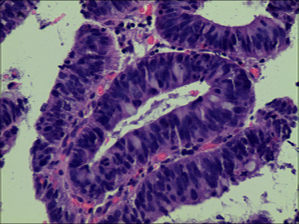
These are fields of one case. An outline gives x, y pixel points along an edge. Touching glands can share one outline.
Endoscopic biopsy of the large bowel, hematoxylin and eosin.
Glands in the picture above:
(38, 0) (0, 0) (0, 42) (20, 24) (30, 10) (36, 7)
(25, 98) (16, 100) (0, 98) (0, 156) (8, 152) (14, 144) (16, 121) (26, 103)
(97, 25) (86, 24) (77, 31) (75, 44) (60, 66) (48, 100) (41, 107) (38, 137) (30, 149) (36, 198) (45, 204) (50, 223) (66, 223) (63, 204) (47, 182) (49, 155) (60, 146) (63, 138) (64, 114) (98, 85) (102, 69) (109, 64) (111, 38)
(244, 69) (210, 54) (156, 53) (127, 67) (99, 98) (95, 127) (69, 154) (74, 185) (94, 198) (155, 156) (230, 134) (254, 106)
(81, 11) (87, 18) (97, 21) (109, 20) (127, 8) (134, 0) (80, 0)
(298, 108) (288, 97) (272, 100) (262, 117) (221, 148) (195, 151) (146, 174) (137, 196) (99, 223) (153, 223) (182, 204) (219, 196) (230, 185) (257, 175) (275, 159) (298, 119)
(155, 25) (169, 42) (178, 38) (190, 47) (267, 61) (287, 47) (298, 0) (269, 0) (266, 10) (271, 16) (256, 16) (242, 27) (222, 26) (195, 14) (205, 0) (156, 0)
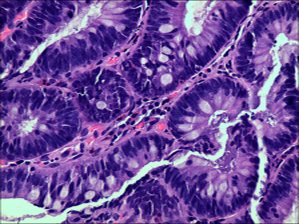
Glands in the picture above:
(25, 0) (0, 0) (0, 31) (2, 31) (4, 26) (20, 11) (25, 3)
(141, 0) (106, 0) (88, 26) (47, 46) (24, 72) (17, 69) (30, 53) (93, 0) (38, 0) (0, 41) (0, 73) (5, 74) (0, 79) (0, 159) (30, 159) (74, 138) (78, 120) (72, 102) (58, 88) (40, 83) (57, 70) (113, 52) (130, 34)
(247, 90) (228, 77) (196, 84) (165, 109) (174, 136) (171, 139) (153, 134) (135, 135) (106, 155) (98, 171) (92, 165) (79, 165) (64, 172) (55, 167) (32, 167) (27, 174) (18, 166) (2, 167) (0, 198) (21, 197) (57, 213) (70, 206) (108, 197) (145, 164) (164, 159) (176, 150) (192, 150) (200, 142) (219, 149) (216, 140) (218, 126) (230, 113) (247, 108)
(248, 115) (235, 124) (234, 139) (214, 162) (190, 155) (178, 165) (158, 166) (89, 214) (69, 213) (62, 223) (253, 223) (258, 157)
(97, 67) (82, 73) (72, 84) (78, 94) (80, 108) (96, 121) (104, 122) (123, 112) (128, 103) (128, 94) (123, 88) (124, 80) (115, 71)
(135, 90) (149, 98) (172, 93) (215, 55) (248, 16) (251, 0) (216, 0) (197, 35) (188, 34) (183, 22) (188, 0) (151, 0) (147, 32) (122, 62)
(298, 0) (290, 0) (276, 10) (266, 8) (256, 19) (254, 30) (245, 35) (234, 63) (247, 81) (260, 81) (268, 76) (272, 68) (269, 50) (280, 33) (298, 34)
(295, 154) (279, 165) (276, 180) (263, 193) (258, 214) (265, 223) (282, 223) (291, 213) (292, 203) (298, 200) (298, 156)
(293, 53) (290, 60) (281, 67) (266, 96) (267, 108) (273, 121) (263, 137) (263, 144) (269, 154) (275, 153) (298, 137) (298, 56)
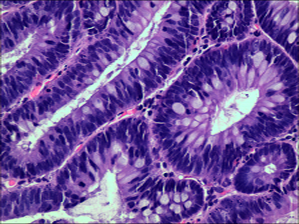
Glands in the picture above:
(72, 0) (34, 0) (31, 6) (0, 18) (0, 55) (32, 36) (26, 53) (0, 73) (0, 106) (23, 99) (37, 73) (46, 76) (57, 67) (69, 40) (78, 34) (79, 11) (73, 9)
(211, 0) (172, 0) (139, 54) (83, 105) (31, 143) (28, 136) (38, 122) (50, 118) (93, 83) (136, 39) (163, 2) (120, 0) (116, 23) (108, 35) (89, 45) (87, 55) (47, 81) (37, 95) (0, 123) (0, 168) (10, 176) (30, 179) (57, 169) (98, 125) (137, 105) (171, 73) (175, 61) (184, 57) (198, 34) (197, 16)
(203, 192) (194, 180) (163, 181) (150, 173) (147, 125) (127, 118) (93, 136) (58, 175) (55, 185) (22, 187) (0, 195) (0, 220) (56, 210) (61, 203) (72, 207) (88, 197) (95, 176) (101, 178) (107, 170) (115, 174) (123, 201) (131, 207) (146, 207) (143, 214) (147, 223) (180, 223) (203, 204)
(114, 0) (83, 0) (83, 11) (89, 34) (93, 34) (104, 28) (104, 24) (115, 6)
(281, 50) (254, 36) (203, 51) (168, 89) (155, 119) (155, 136) (172, 164) (189, 175) (228, 177) (261, 140) (298, 122) (298, 70)
(298, 172) (280, 193) (268, 198) (227, 196) (205, 223) (298, 223)
(217, 2) (207, 20) (208, 33) (218, 41) (242, 36) (252, 16) (251, 0) (220, 0)
(291, 145) (267, 145) (254, 154) (236, 175) (235, 188) (241, 192) (259, 192) (276, 185) (294, 169) (295, 155)
(255, 0) (255, 11) (262, 29) (298, 60) (298, 0)
The findings are those of high-grade dysplasia (intraepithelial neoplasia).